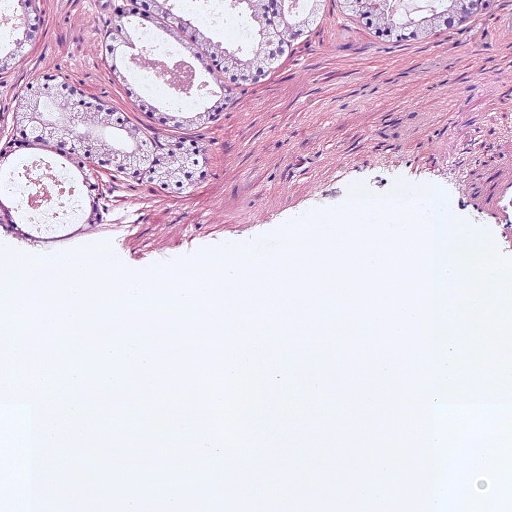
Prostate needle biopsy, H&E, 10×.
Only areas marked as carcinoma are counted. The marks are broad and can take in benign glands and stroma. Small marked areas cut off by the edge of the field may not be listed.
Prostatic adenocarcinoma, Gleason pattern 3 in about 55% of the tissue.